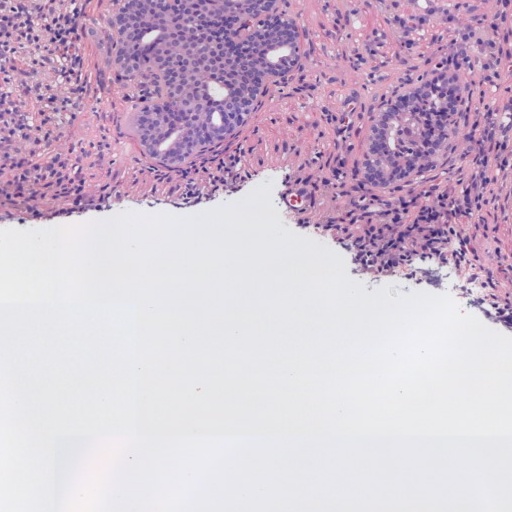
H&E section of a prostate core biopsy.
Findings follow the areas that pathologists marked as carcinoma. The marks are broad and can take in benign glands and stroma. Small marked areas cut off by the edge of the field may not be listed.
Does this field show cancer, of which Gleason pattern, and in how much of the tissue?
No carcinoma. Benign prostate.